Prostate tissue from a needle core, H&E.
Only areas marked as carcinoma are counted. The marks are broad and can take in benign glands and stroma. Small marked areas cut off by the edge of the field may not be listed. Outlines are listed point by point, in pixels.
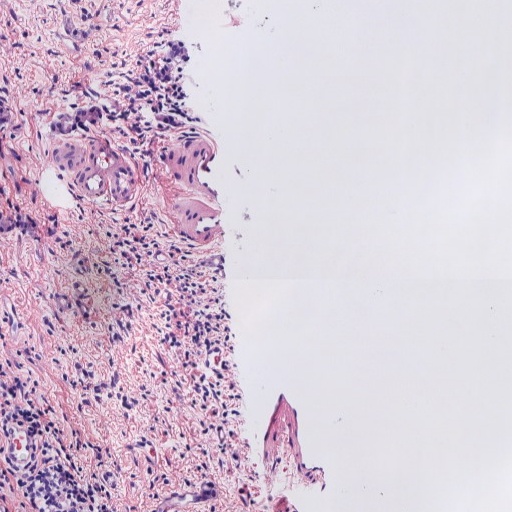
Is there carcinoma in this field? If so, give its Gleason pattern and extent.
Yes: prostatic adenocarcinoma, Gleason pattern 5.
Pattern 5 in about 30% of the tissue.
Pattern 5:
0,290 0,342 5,342 6,347 4,336 11,338 15,356 23,358 26,366 44,361 51,368 61,367 59,379 75,393 78,414 85,415 87,408 100,409 99,398 120,407 126,416 142,413 140,405 119,388 121,342 127,340 133,320 129,306 116,307 105,328 95,319 91,284 70,281 61,292 50,291 55,322 47,309 33,316 24,315 9,290
1,0 7,12 4,14 6,25 22,42 16,43 13,34 0,21 0,48 39,49 51,56 45,62 25,69 1,71 0,95 7,98 19,83 40,74 50,76 54,82 43,91 30,88 31,100 40,107 30,110 19,108 6,142 0,142 0,161 15,193 14,198 6,194 0,181 0,239 21,239 38,245 49,242 55,245 64,265 73,270 92,273 85,255 62,229 54,209 46,212 39,221 32,214 23,212 17,198 36,210 38,201 33,181 23,171 23,151 15,139 37,118 46,118 45,125 34,132 35,143 39,148 53,134 66,138 66,143 52,150 50,164 58,173 75,177 87,162 87,149 83,147 82,138 104,121 124,127 126,135 134,138 191,123 192,114 183,107 183,90 173,79 173,62 187,60 189,53 184,43 175,36 163,42 158,54 151,47 130,58 116,56 122,49 94,42 95,28 105,32 115,21 111,0 44,0 48,4 39,12 43,19 29,30 21,25 12,1